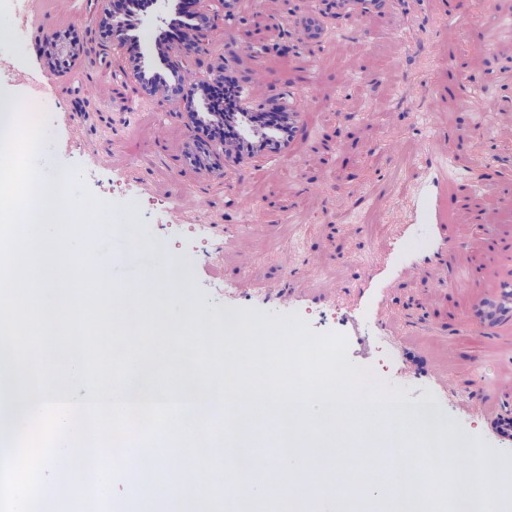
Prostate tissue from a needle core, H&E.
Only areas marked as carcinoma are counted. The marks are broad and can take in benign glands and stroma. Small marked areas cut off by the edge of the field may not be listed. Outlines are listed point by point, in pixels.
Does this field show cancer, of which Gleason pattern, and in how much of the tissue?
Benign prostatic tissue; no carcinoma.